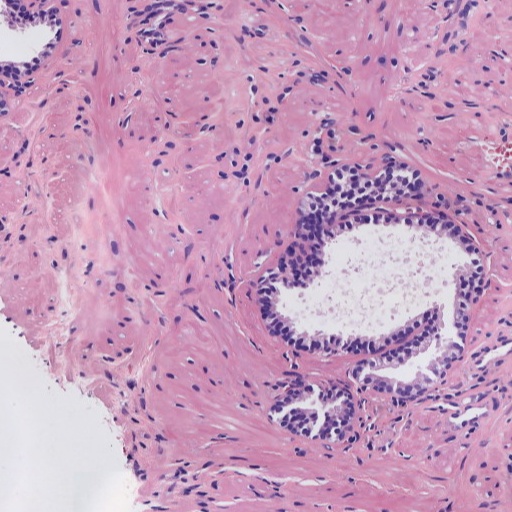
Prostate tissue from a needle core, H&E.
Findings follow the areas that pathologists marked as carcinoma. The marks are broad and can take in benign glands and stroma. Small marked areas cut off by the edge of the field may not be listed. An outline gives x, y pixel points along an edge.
Benign prostatic tissue; no carcinoma.